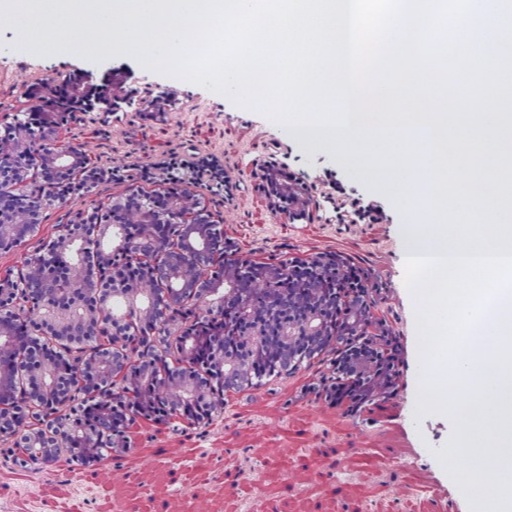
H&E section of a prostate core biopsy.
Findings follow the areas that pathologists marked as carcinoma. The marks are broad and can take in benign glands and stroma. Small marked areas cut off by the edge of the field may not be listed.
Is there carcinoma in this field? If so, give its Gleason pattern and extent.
Yes: adenocarcinoma of the prostate, Gleason pattern 4.
Pattern 4 in about 70% of the tissue.
Cribriform pattern: absent.